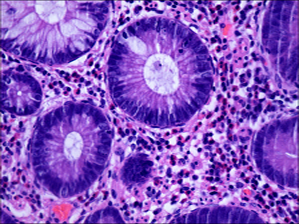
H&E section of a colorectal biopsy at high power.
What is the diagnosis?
Low-grade dysplasia (intraepithelial neoplasia).